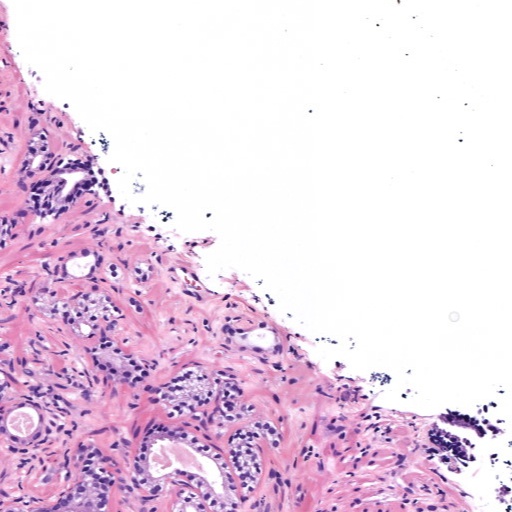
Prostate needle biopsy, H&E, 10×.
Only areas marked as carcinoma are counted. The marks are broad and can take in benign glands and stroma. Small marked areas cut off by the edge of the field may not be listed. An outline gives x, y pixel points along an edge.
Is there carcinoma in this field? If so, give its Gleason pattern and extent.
Yes: adenocarcinoma of the prostate, Gleason pattern 3.
Pattern 3 in about 10% of the tissue.
Pattern 3:
117,477 107,464 97,461 93,450 85,452 82,473 64,490 36,506 8,505 0,511 114,511 109,508 109,494
0,367 0,433 10,441 31,446 37,443 31,443 42,431 44,434 37,441 46,437 49,427 42,408 31,399 16,399 8,403 5,401 11,391 7,373
148,424 132,462 141,492 159,498 167,511 239,511 239,487 222,451 182,425